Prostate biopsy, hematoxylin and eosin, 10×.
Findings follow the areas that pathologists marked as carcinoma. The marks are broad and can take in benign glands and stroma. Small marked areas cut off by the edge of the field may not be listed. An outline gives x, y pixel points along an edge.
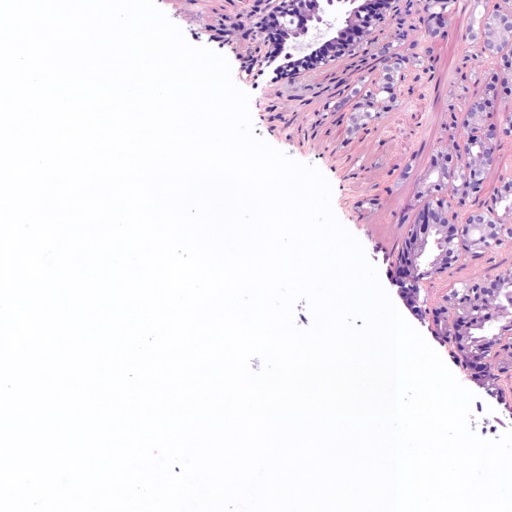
Diagnosis: adenocarcinoma of the prostate
Gleason pattern 4: about 70% of the tissue
Pattern 4:
(429, 0) (311, 152) (393, 291) (511, 411) (511, 0)